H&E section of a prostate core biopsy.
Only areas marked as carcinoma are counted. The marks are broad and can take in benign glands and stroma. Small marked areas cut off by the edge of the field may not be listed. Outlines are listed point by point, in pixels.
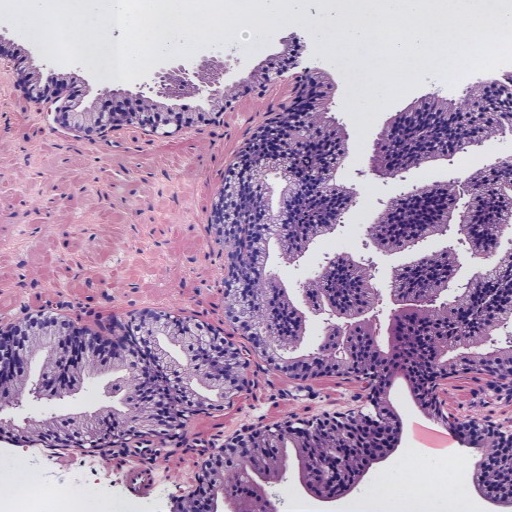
Benign prostatic tissue; no carcinoma.